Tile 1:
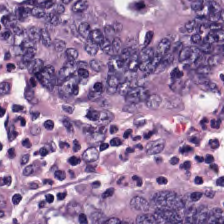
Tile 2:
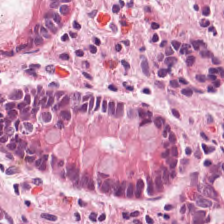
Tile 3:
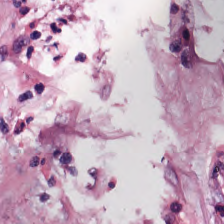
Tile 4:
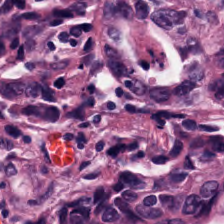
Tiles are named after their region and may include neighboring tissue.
Tiles from H&E slides of gastric cancer.
Tile 1: tumor epithelium.
Tile 2: normal mucosa.
Tile 3: mucus.
Tile 4: tumor epithelium.